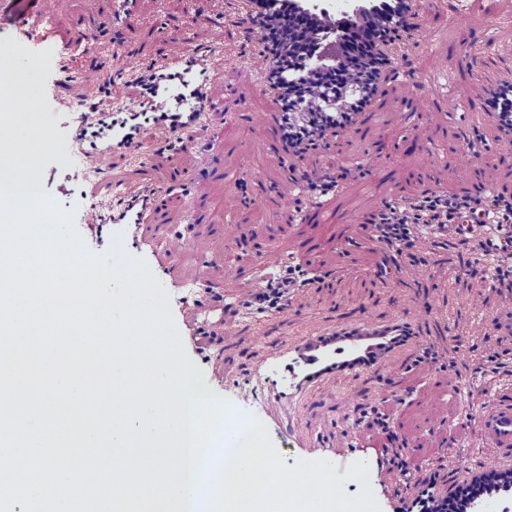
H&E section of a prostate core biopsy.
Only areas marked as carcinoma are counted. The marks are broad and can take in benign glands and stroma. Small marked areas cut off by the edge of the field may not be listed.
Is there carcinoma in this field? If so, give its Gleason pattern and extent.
No carcinoma. Benign prostate.